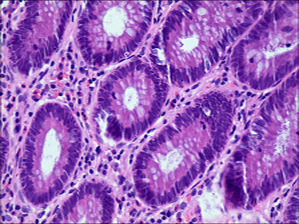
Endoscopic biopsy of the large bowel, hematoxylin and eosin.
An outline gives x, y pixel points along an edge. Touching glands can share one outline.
Diagnosis: low-grade intraepithelial neoplasia.
Epithelium:
71,0 26,0 26,17 14,30 11,58 21,73 26,74 33,66 40,67 44,57 57,49 70,16
56,103 39,107 26,136 21,182 34,203 56,195 80,150 78,124 66,106
112,198 106,192 106,187 100,183 82,185 51,223 109,223 113,209
88,0 78,22 78,45 85,61 100,65 132,52 150,21 149,3
139,60 113,71 99,89 99,107 108,114 106,137 130,140 158,115 166,84
213,91 199,96 195,107 178,115 142,148 135,174 142,200 170,201 219,152 231,124 230,104
150,54 172,82 199,79 218,52 260,15 234,48 231,72 253,88 267,88 298,66 298,0 184,0 155,35
298,70 265,98 262,118 233,153 225,189 236,206 250,209 298,171
298,189 291,197 287,208 286,223 298,223